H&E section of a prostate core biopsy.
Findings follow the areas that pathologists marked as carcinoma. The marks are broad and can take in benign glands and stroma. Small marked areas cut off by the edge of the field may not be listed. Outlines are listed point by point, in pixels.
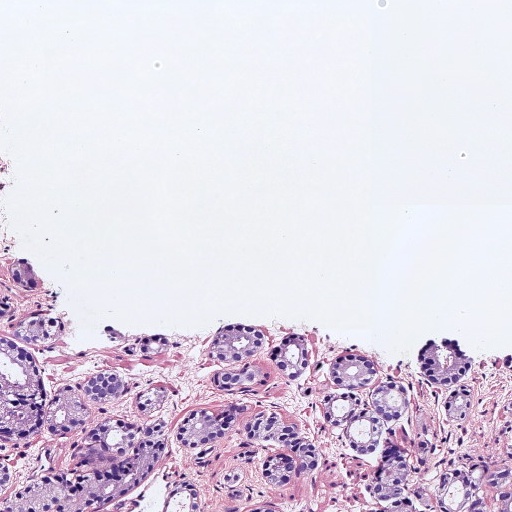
Adenocarcinoma, Gleason pattern 3 in about 35% of the tissue.
Pattern 3:
(195, 359) (194, 383) (209, 397) (270, 412) (313, 403) (363, 465) (374, 492) (367, 511) (511, 511) (511, 484) (496, 487) (491, 456) (467, 453) (478, 376) (456, 339) (424, 342) (408, 382) (375, 370) (348, 342) (321, 362) (282, 322) (224, 325)